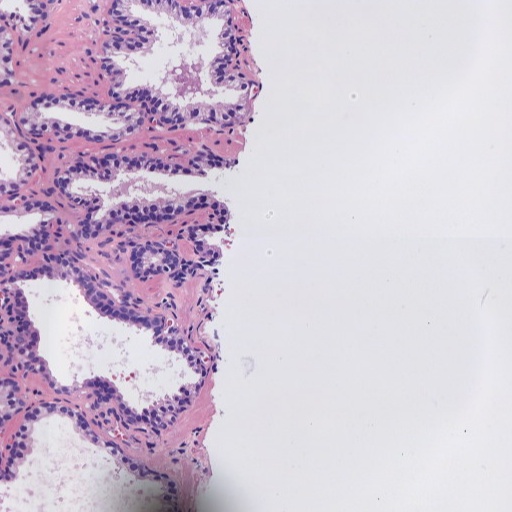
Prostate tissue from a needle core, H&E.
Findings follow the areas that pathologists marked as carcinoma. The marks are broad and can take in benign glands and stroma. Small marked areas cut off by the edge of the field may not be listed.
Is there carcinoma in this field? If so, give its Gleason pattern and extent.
No carcinoma. Benign prostate.